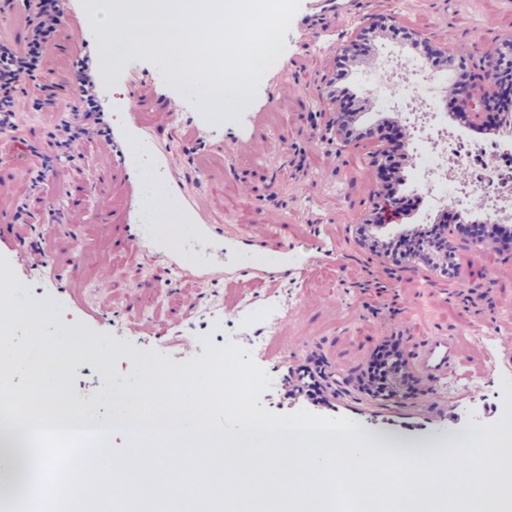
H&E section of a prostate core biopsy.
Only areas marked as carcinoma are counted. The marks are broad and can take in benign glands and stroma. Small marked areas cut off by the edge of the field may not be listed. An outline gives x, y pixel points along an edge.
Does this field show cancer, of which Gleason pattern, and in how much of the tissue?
No carcinoma. Benign prostate.